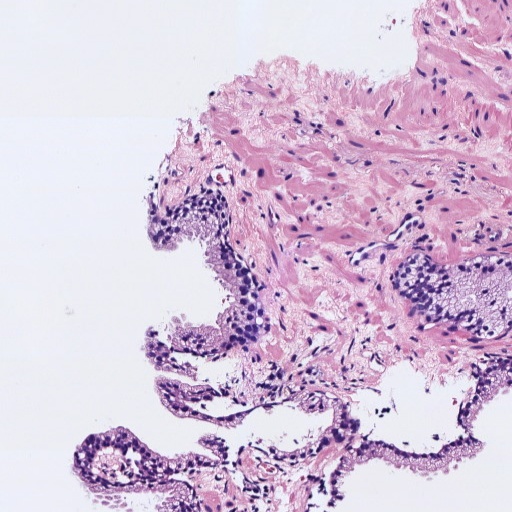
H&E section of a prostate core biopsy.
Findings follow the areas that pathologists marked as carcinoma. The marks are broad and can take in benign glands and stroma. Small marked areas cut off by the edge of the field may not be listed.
No carcinoma. Benign prostate.